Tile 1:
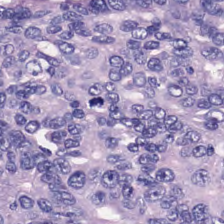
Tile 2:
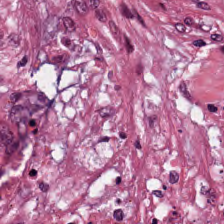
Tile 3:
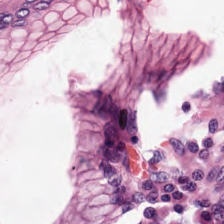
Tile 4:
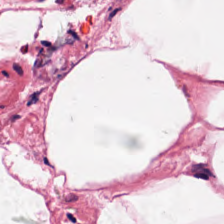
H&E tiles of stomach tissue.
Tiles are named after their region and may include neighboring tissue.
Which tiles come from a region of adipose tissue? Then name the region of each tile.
Tile 4.
Tile 1: tumor epithelium.
Tile 2: stroma.
Tile 3: normal gastric mucosa.
Tile 4: adipose tissue.